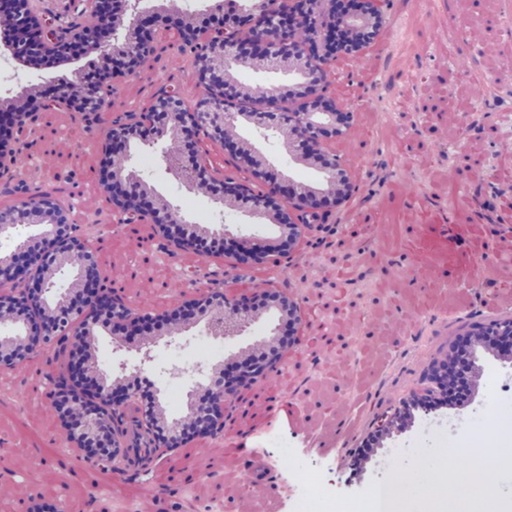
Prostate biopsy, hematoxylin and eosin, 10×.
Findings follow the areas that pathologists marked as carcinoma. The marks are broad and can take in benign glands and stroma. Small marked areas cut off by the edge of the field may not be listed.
No carcinoma. Benign prostate.